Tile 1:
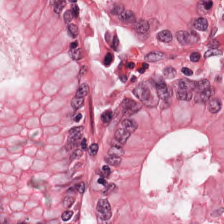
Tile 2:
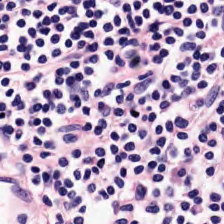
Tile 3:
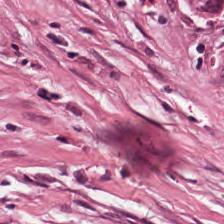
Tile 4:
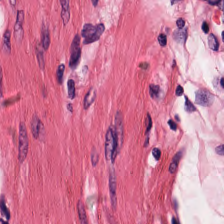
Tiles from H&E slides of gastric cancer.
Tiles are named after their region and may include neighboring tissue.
Tile 1: normal gastric mucosa.
Tile 2: lymphocyte aggregate.
Tile 3: stroma.
Tile 4: smooth muscle.